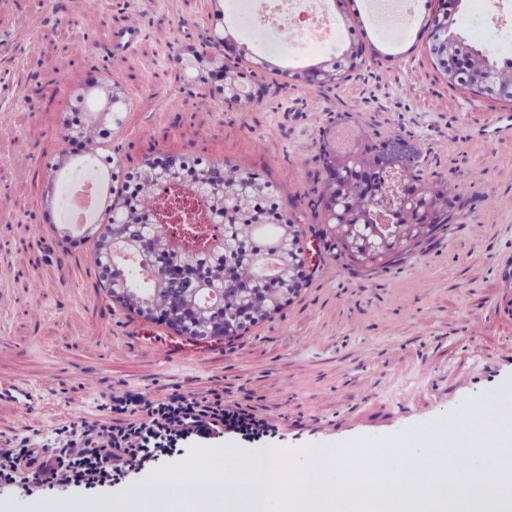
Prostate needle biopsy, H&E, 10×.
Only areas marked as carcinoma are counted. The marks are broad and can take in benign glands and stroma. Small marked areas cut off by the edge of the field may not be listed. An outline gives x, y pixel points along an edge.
Prostatic adenocarcinoma, Gleason pattern 4 in about 35% of the tissue.
Cribriform glands are present.
Pattern 4:
(75, 80) (60, 109) (63, 141) (40, 166) (38, 208) (61, 247) (96, 245) (92, 271) (103, 295) (128, 315) (201, 343) (247, 333) (292, 305) (309, 245) (306, 225) (285, 211) (284, 188) (208, 153) (151, 158) (121, 183) (123, 135) (142, 101) (114, 75)
(176, 48) (169, 84) (179, 81) (215, 94) (230, 108) (261, 108) (269, 78) (294, 78) (333, 95) (337, 109) (313, 127) (320, 184) (311, 196) (310, 213) (331, 260) (343, 271) (369, 278) (390, 273) (438, 237) (466, 208) (473, 190) (464, 177) (418, 173) (422, 147) (384, 137) (352, 113) (342, 79) (367, 58) (392, 63) (419, 48) (454, 93) (511, 103) (511, 54) (492, 57) (485, 45) (470, 42) (459, 30) (465, 0) (255, 0) (253, 15) (244, 20) (248, 26) (268, 28) (294, 50) (303, 51) (308, 43) (329, 45) (325, 57) (305, 63) (280, 63) (255, 51) (232, 32) (224, 0) (213, 0) (210, 33) (233, 63) (213, 69) (196, 43)